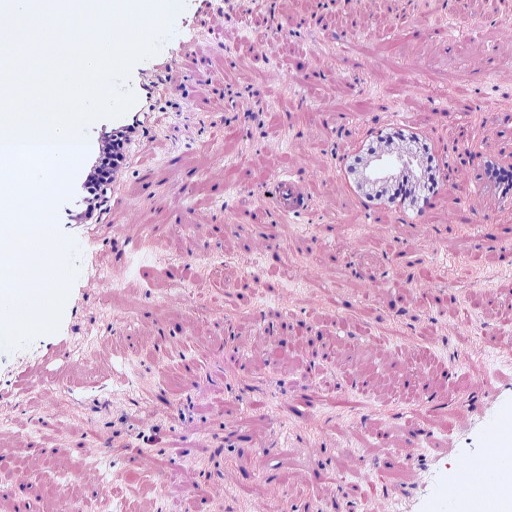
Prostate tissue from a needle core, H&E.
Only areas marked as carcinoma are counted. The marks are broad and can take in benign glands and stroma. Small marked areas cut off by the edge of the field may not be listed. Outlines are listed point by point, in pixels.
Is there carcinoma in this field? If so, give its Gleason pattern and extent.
No carcinoma. Benign prostate.